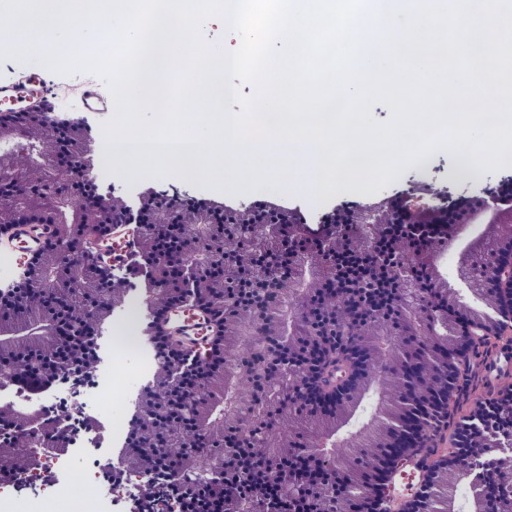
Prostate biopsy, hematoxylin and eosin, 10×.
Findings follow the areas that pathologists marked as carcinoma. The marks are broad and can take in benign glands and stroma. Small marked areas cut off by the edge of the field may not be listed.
Adenocarcinoma, Gleason pattern 4 in about 90% of the tissue.
Cribriform glands are present.